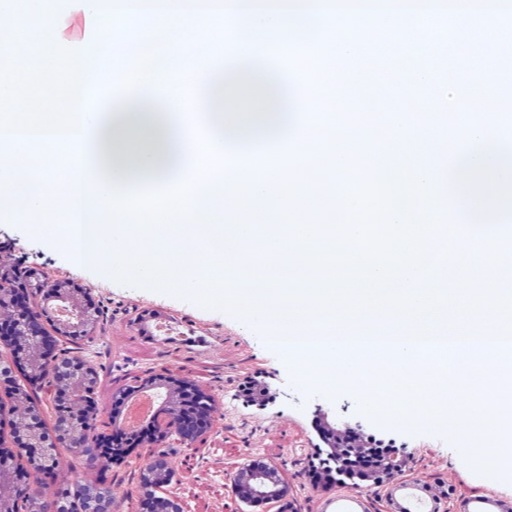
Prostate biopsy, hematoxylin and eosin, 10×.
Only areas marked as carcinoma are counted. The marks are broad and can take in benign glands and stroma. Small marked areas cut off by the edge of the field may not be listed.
Prostatic adenocarcinoma, Gleason pattern 3 in about 50% of the tissue.